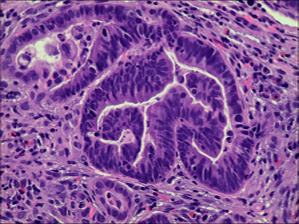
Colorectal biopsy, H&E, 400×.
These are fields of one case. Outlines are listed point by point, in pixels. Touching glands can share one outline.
Tumor epithelium in the picture above:
0,57 0,66 8,68 38,100 56,100 75,93 129,48 148,45 165,35 181,62 204,69 225,88 231,128 218,162 213,164 201,155 191,139 216,157 225,125 221,92 208,76 178,65 176,83 146,111 147,132 156,146 149,143 135,165 142,135 138,110 117,107 104,117 100,129 96,126 106,106 141,102 164,91 171,81 171,63 162,48 137,56 90,93 80,122 84,150 96,168 142,182 163,178 179,156 197,182 224,193 237,191 259,138 259,126 249,128 240,115 242,106 234,80 219,52 181,35 177,18 159,9 163,23 158,26 146,23 129,7 82,5 35,21
97,182 96,193 108,212 116,219 124,218 130,208 131,196 129,191 116,181 106,181 103,184
265,0 268,1 275,9 289,17 294,17 298,15 298,0
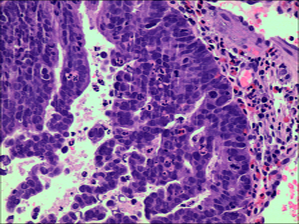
Tumor epithelium in the picture above:
80,0 0,0 0,143 16,130 42,127 57,66 57,45 63,49 62,84 48,123 55,133 16,140 7,155 11,159 38,155 45,161 33,166 11,192 7,211 21,198 42,189 39,174 53,176 62,170 54,152 68,135 72,122 69,106 88,84 87,52 77,9
103,0 98,30 114,45 107,52 111,63 134,64 116,76 106,112 113,136 95,152 95,164 106,170 94,176 105,180 82,185 59,223 73,223 80,208 115,187 126,170 116,144 134,147 123,194 131,197 147,183 161,186 144,200 150,223 244,223 247,119 213,54 165,0
254,62 247,60 241,64 236,80 239,85 244,86 252,82 256,70 256,64
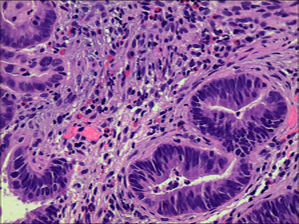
Tumor epithelium in the picture above:
0,0 1,44 20,49 34,46 49,37 56,19 52,0
0,49 0,83 17,92 52,89 66,77 67,64 63,56
0,87 0,127 5,126 10,121 15,111 15,108 9,93 5,89
7,134 0,145 0,168 10,150 5,173 11,192 27,202 65,194 64,184 73,173 72,166 63,158 33,155 29,137 17,130
60,205 54,204 38,207 14,223 57,223 57,212 60,209
128,172 129,182 138,197 151,209 167,216 211,210 240,192 249,179 247,165 236,161 231,166 230,175 224,179 174,188 163,195 151,194 146,188 166,179 174,168 180,169 188,179 221,173 227,166 224,157 209,150 160,144 147,158 131,165
253,75 221,78 203,86 191,97 193,122 203,133 219,137 228,150 239,157 248,153 254,142 272,131 286,114 285,99 273,91 267,94 262,104 251,108 239,119 210,107 221,105 237,110 253,101 265,85
298,191 291,189 264,202 258,210 238,223 298,223
The findings are those of adenocarcinoma.